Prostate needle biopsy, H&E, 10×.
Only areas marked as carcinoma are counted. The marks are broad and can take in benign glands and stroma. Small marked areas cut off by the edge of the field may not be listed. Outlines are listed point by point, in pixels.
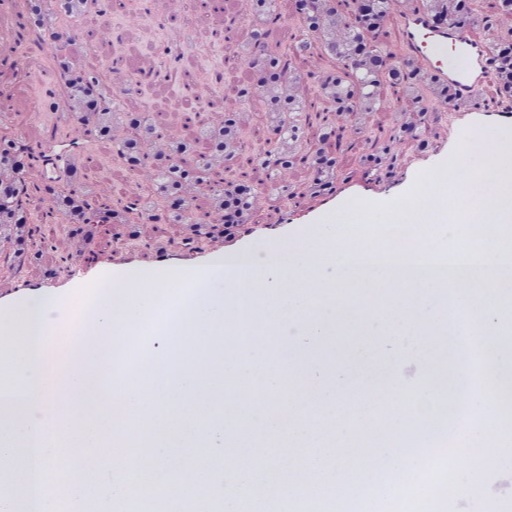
Diagnosis: adenocarcinoma of the prostate
Gleason pattern 5: nearly all of the tissue
Pattern 5:
0,290 195,252 426,154 468,99 412,12 479,40 511,109 511,0 0,0